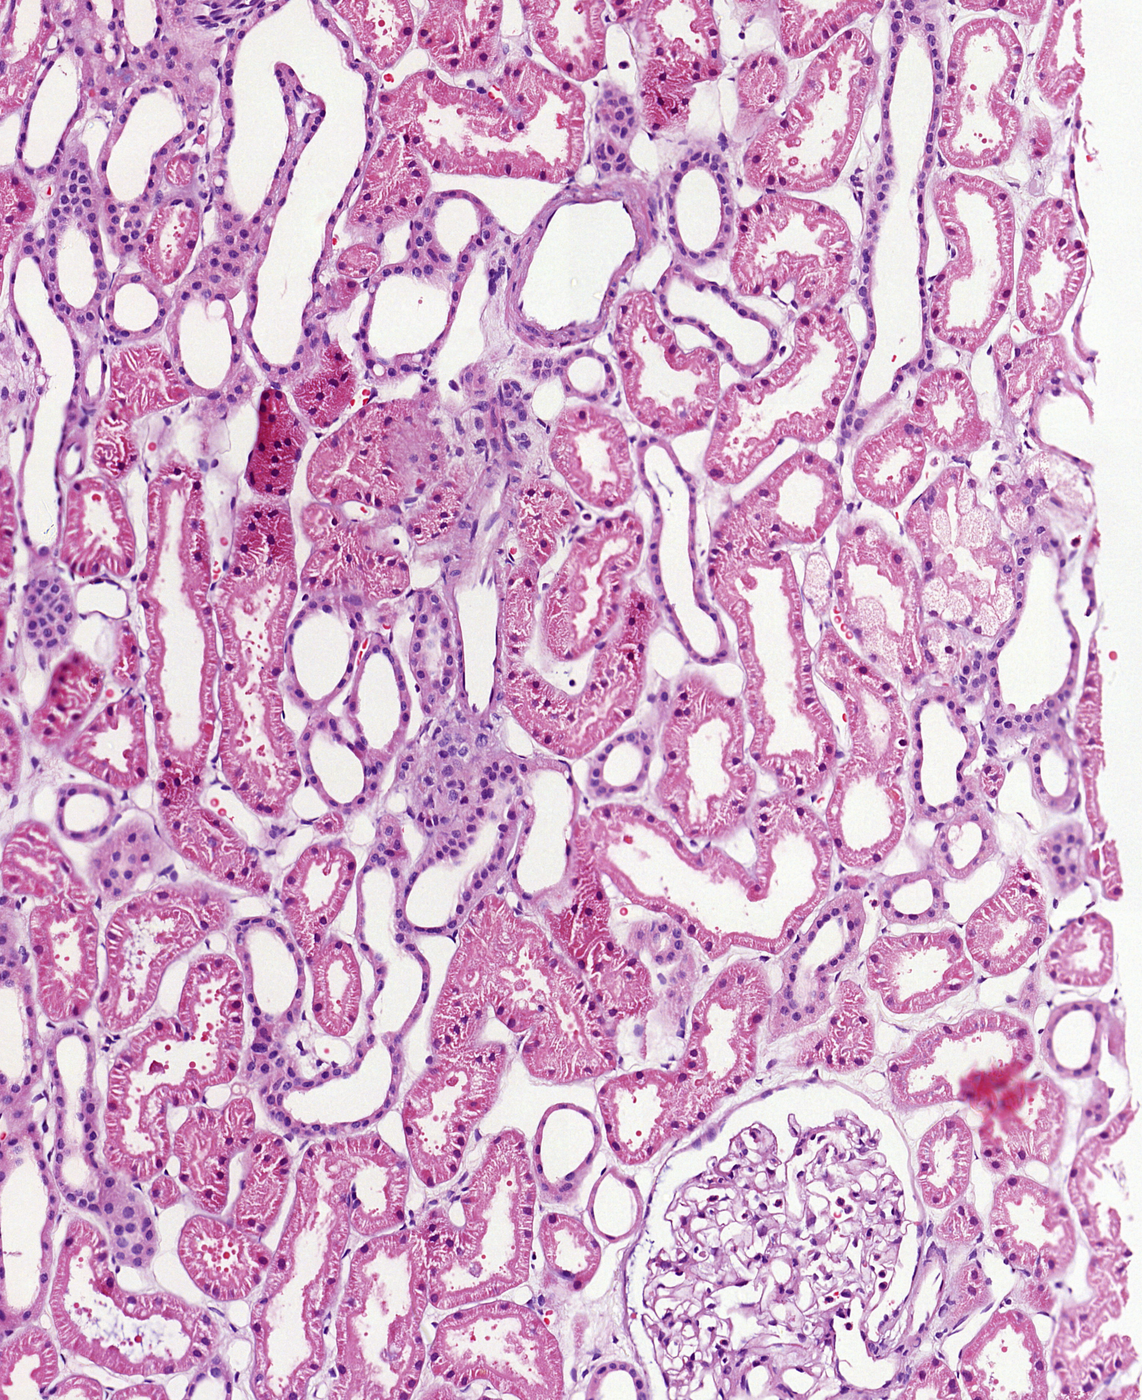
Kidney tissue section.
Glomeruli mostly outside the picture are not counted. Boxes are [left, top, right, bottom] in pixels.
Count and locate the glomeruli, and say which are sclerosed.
One normal glomerulus.
Normal:
- [620, 1070, 951, 1399] (cut by the edge)